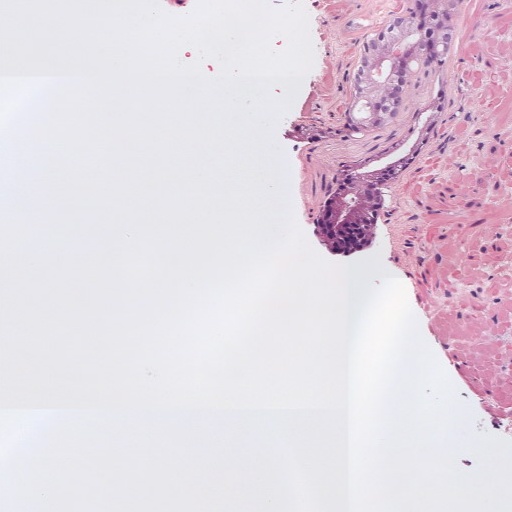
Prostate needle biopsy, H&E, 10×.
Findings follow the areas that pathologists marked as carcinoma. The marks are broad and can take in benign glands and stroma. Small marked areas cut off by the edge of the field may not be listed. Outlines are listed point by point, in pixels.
Adenocarcinoma of the prostate, Gleason pattern 4 in about 15% and pattern 3 in about 10% of the tissue.
There is a cribriform component.
Pattern 4:
(464, 0) (415, 0) (404, 13) (387, 20) (366, 38) (353, 77) (352, 95) (339, 117) (325, 122) (298, 122) (291, 129) (291, 136) (312, 142) (364, 140) (387, 127) (397, 117) (407, 79) (419, 73) (423, 56) (429, 55) (435, 68) (445, 64) (454, 33) (450, 13)
Pattern 3:
(445, 72) (440, 74) (439, 92) (419, 111) (403, 138) (385, 151) (346, 168) (319, 211) (317, 237) (335, 254) (351, 255) (373, 240) (383, 204) (378, 187) (407, 169) (439, 124) (447, 103)